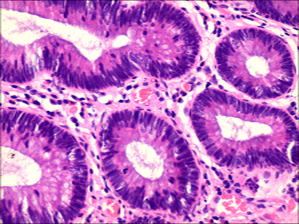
Colorectal mucosa, biopsy, H&E.
The findings are those of low-grade intraepithelial neoplasia.